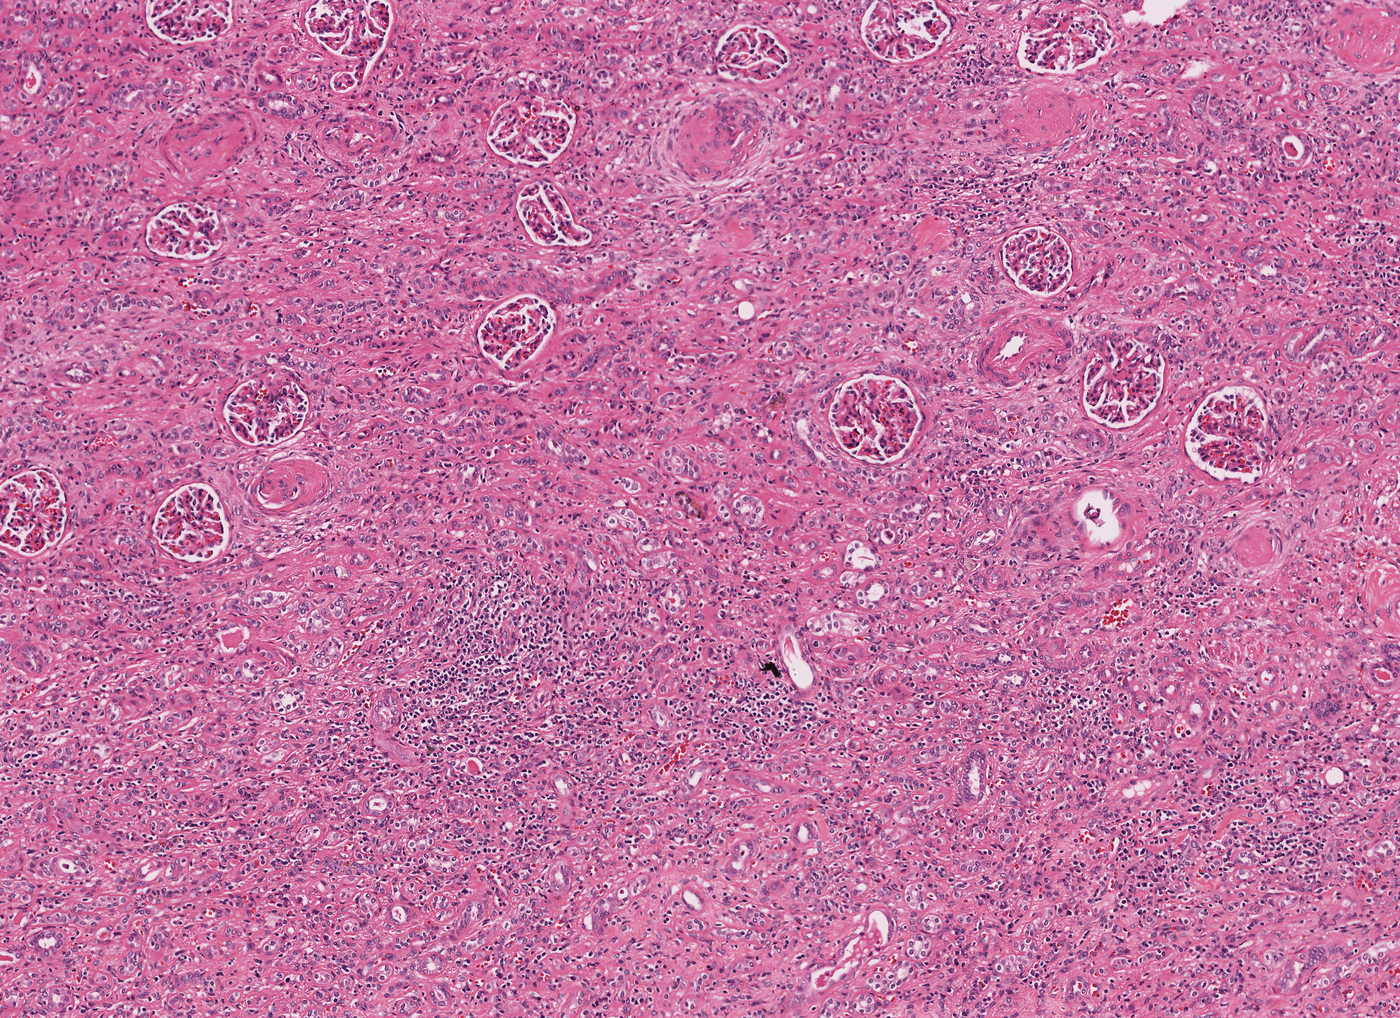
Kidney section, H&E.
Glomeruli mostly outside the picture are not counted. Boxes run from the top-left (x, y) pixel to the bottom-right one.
Normal glomerulus: (0, 463) to (71, 563) (cut by the edge)
Normal glomerulus: (142, 0) to (242, 53) (cut by the edge)
Normal glomerulus: (142, 198) to (240, 267)
Normal glomerulus: (148, 481) to (235, 568)
Sclerosed glomerulus: (167, 117) to (253, 186)
Normal glomerulus: (214, 364) to (318, 447)
Sclerosed glomerulus: (244, 456) to (339, 514)
Normal glomerulus: (298, 0) to (395, 81) (cut by the edge)
Normal glomerulus: (473, 293) to (560, 383)
Normal glomerulus: (479, 91) to (581, 169)
Normal glomerulus: (513, 180) to (598, 252)
Sclerosed glomerulus: (679, 99) to (767, 188)
Normal glomerulus: (713, 18) to (794, 89)
Normal glomerulus: (825, 367) to (926, 470)
Normal glomerulus: (858, 0) to (960, 71) (cut by the edge)
Normal glomerulus: (994, 224) to (1079, 299)
Sclerosed glomerulus: (996, 83) to (1100, 156)
Normal glomerulus: (1007, 0) to (1126, 83) (cut by the edge)
Normal glomerulus: (1076, 334) to (1171, 431)
Normal glomerulus: (1178, 376) to (1278, 484)
Sclerosed glomerulus: (1234, 523) to (1281, 574)
Sclerosed glomerulus: (1324, 6) to (1399, 80) (cut by the edge)
22 glomeruli: 16 normal and 6 sclerosed, so 27% are sclerosed.